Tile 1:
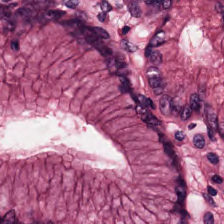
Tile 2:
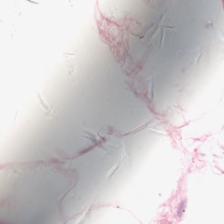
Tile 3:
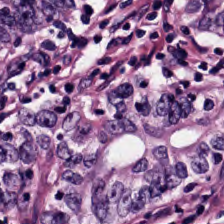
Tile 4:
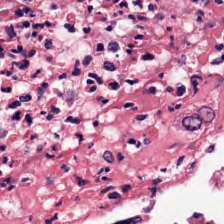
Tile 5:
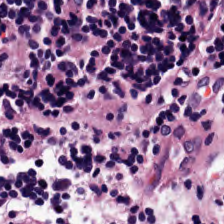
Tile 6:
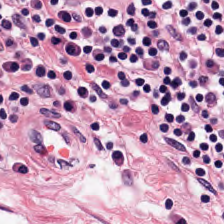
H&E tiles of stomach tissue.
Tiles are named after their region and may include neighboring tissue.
Tile 1: normal mucosa.
Tile 2: adipose tissue.
Tile 3: tumor epithelium.
Tile 4: debris.
Tile 5: lymphocyte aggregate.
Tile 6: lymphocyte aggregate.